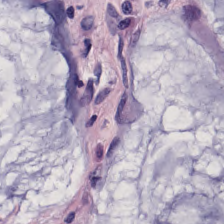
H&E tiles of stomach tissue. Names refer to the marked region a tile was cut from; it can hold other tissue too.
Tissue class: mucus.
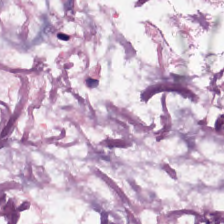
Tissue class: mucus.
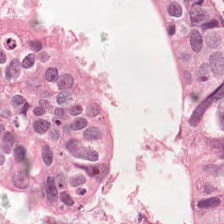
Tissue class: tumor epithelium.
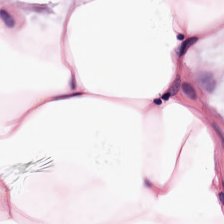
Tissue class: adipose tissue.